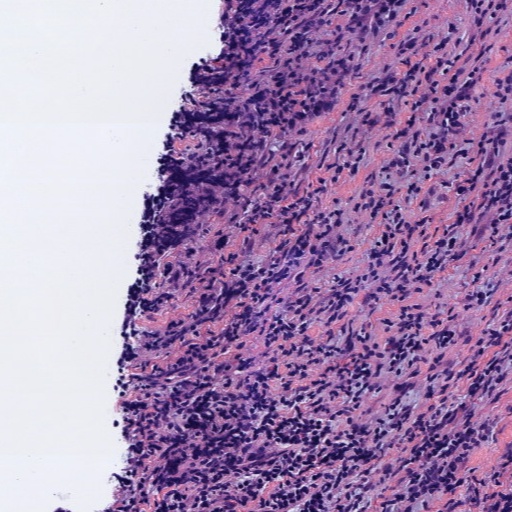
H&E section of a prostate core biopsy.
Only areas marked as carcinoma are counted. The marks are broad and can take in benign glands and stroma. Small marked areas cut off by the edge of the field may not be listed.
Diagnosis: adenocarcinoma of the prostate
Gleason pattern 5: about 40% of the tissue